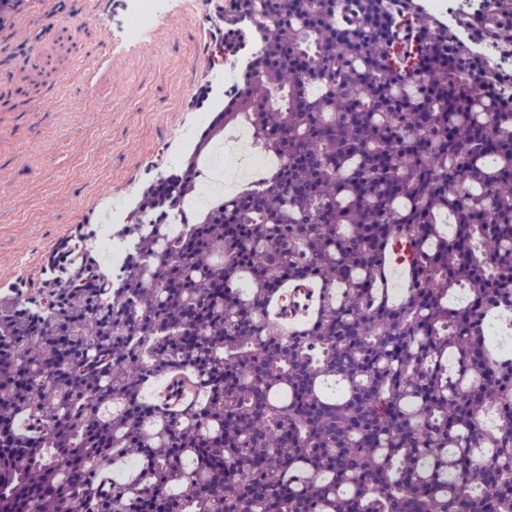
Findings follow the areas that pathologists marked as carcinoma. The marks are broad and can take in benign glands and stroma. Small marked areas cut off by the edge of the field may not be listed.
Prostate biopsy, hematoxylin and eosin, 10×.
Adenocarcinoma, Gleason pattern 4 in about 80% of the tissue.
Cribriform glands are present.